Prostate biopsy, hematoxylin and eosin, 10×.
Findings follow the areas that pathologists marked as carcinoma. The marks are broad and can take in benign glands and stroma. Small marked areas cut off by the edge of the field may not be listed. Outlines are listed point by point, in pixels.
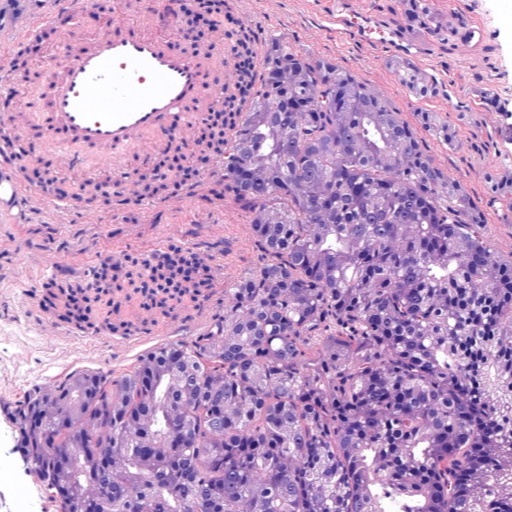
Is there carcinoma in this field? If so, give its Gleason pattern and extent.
Yes: prostatic adenocarcinoma, Gleason pattern 4.
Pattern 4 in about 50% of the tissue.
Cribriform pattern: absent.
Pattern 4:
273,34 223,177 237,198 286,197 247,214 255,244 320,283 334,319 390,360 348,375 355,343 332,330 302,362 213,367 192,350 202,327 121,376 78,369 27,392 24,468 59,511 511,511 511,265 380,90